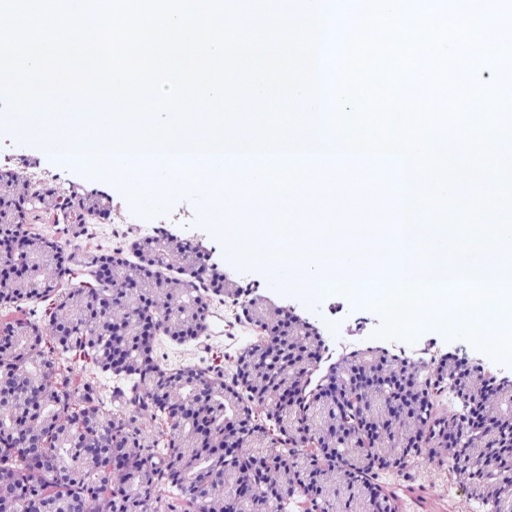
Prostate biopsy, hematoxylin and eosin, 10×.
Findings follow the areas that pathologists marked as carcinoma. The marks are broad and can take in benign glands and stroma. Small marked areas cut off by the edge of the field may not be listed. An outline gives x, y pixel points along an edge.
Diagnosis: adenocarcinoma of the prostate
Gleason pattern 4: nearly all of the tissue
Pattern 4:
(0, 137) (0, 511) (511, 511) (511, 384) (328, 342)